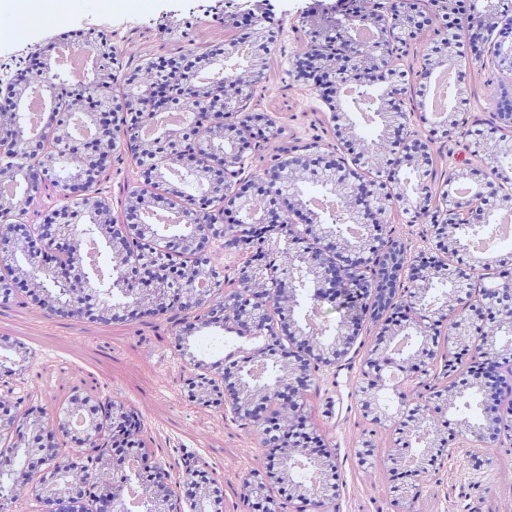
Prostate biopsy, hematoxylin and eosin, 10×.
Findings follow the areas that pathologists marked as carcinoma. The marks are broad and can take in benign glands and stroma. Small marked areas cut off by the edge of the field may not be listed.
Diagnosis: prostatic adenocarcinoma
Gleason pattern 3: nearly all of the tissue